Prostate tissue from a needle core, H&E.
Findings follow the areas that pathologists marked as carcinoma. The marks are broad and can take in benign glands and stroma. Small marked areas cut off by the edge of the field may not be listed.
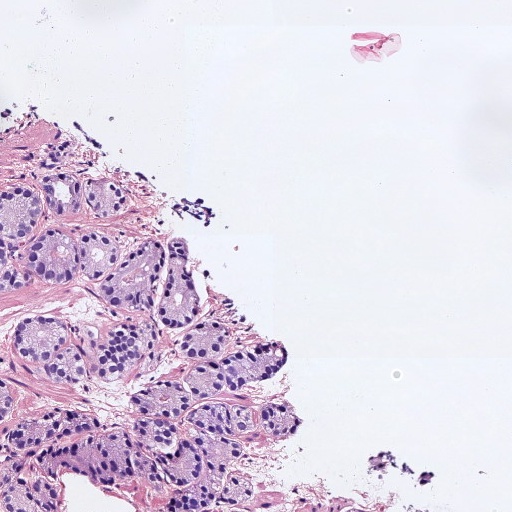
Adenocarcinoma, Gleason pattern 3 in about 40% of the tissue.